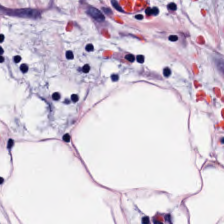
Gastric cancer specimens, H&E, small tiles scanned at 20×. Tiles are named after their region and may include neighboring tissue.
Adipose tissue.
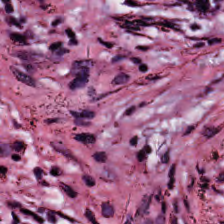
Stroma.
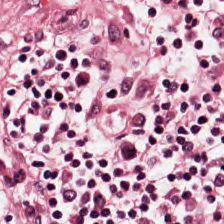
Lymphocyte aggregate.
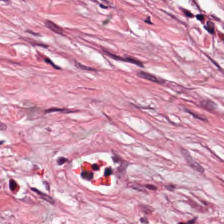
Stroma.